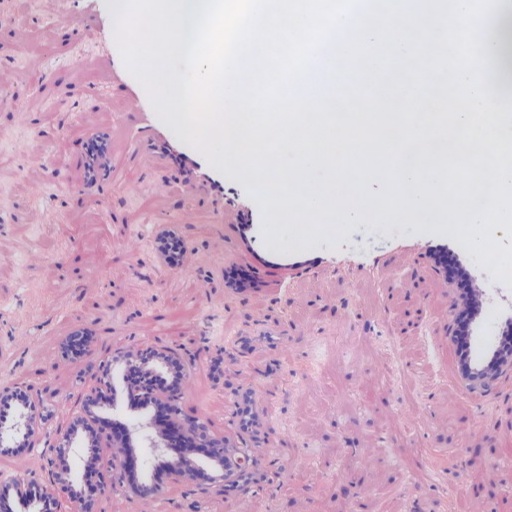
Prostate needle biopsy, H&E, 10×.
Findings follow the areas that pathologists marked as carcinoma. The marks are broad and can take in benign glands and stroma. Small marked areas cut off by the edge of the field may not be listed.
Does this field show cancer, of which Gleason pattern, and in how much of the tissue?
No carcinoma. Benign prostate.